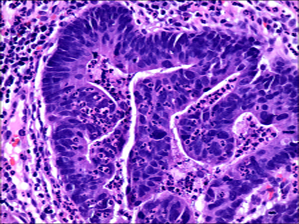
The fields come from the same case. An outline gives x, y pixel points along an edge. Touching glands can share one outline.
Endoscopic biopsy of the large bowel, hematoxylin and eosin.
Tumor epithelium in the picture above:
65,22 57,31 58,47 43,72 46,121 52,129 56,166 66,190 91,223 108,223 112,218 115,199 102,186 113,173 113,162 124,146 129,108 123,101 113,102 82,78 93,51 126,73 192,65 138,79 133,87 137,116 126,189 131,209 162,185 163,170 171,159 165,135 169,117 233,72 239,73 236,84 213,107 176,116 186,153 205,165 222,162 231,154 232,124 245,111 264,124 273,124 279,133 232,171 211,177 205,195 206,223 228,223 241,205 241,194 272,180 271,173 278,167 289,169 289,162 298,156 298,68 278,56 270,71 262,65 261,74 252,81 260,57 253,46 258,41 251,36 218,27 144,34 131,11 114,3 97,5
191,210 182,200 169,196 147,202 138,210 135,223 195,223
298,196 286,203 275,204 264,215 246,223 298,223
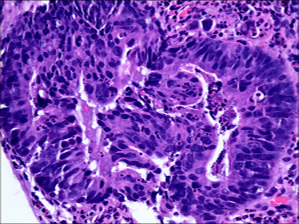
Tumor epithelium in the picture above:
0,38 0,143 23,165 41,148 30,170 56,204 160,194 223,223 268,187 291,139 281,57 167,36 141,0 50,0
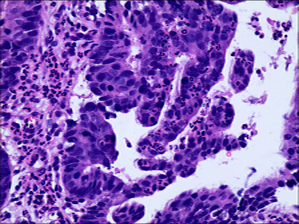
Tumor epithelium in the picture above:
40,0 0,0 0,116 6,120 5,101 14,92 21,64 32,53 42,24
1,147 0,147 0,206 3,203 8,193 11,178 7,162 7,154
235,13 214,0 106,0 105,13 97,15 101,25 84,53 90,61 86,78 91,90 110,108 126,112 135,107 137,121 143,126 154,124 169,97 178,65 175,58 186,54 189,59 181,93 164,119 138,143 138,151 145,156 138,160 139,166 165,169 164,175 148,175 127,185 100,169 99,164 110,169 117,155 106,121 115,114 103,105 89,102 80,109 79,122 66,121 64,136 73,143 62,155 66,200 86,202 77,223 110,223 106,214 111,206 150,195 177,175 191,174 199,161 246,144 247,134 223,133 233,110 225,97 216,96 216,104 181,138 174,157 155,157 182,131 219,80 225,50 234,36
143,206 137,203 124,204 112,214 112,217 116,223 135,223 143,215
298,88 294,106 285,116 282,155 288,160 278,177 251,187 240,201 225,185 203,188 194,193 184,191 148,223 250,223 250,216 275,201 273,193 277,187 295,184 298,181
250,50 239,50 235,53 231,85 236,91 242,90 247,85 253,62 253,54
Diagnosis: adenocarcinoma.